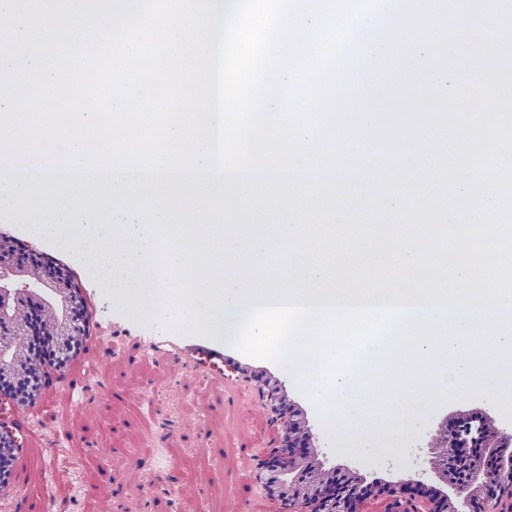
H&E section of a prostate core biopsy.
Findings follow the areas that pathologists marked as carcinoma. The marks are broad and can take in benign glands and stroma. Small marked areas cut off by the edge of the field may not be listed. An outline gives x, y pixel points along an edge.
No carcinoma. Benign prostate.